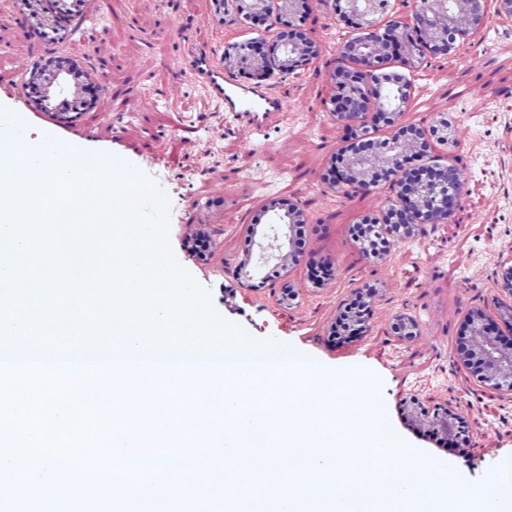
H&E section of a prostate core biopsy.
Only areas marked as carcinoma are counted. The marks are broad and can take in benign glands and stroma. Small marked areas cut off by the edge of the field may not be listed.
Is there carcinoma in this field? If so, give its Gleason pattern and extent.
Yes: prostatic adenocarcinoma, Gleason pattern 3.
Pattern 3 in about 15% of the tissue.